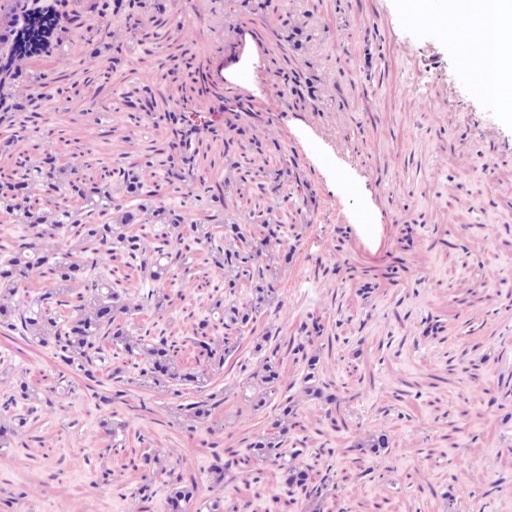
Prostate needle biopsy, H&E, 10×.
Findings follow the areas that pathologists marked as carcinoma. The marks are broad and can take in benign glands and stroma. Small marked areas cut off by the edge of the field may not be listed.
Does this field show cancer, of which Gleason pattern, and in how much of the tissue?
Yes: prostatic adenocarcinoma, Gleason pattern 5.
Pattern 5 in about 50% of the tissue.